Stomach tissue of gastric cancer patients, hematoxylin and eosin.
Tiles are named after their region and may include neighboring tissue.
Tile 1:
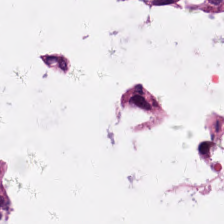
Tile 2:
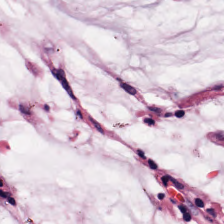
Tile 1: mucin.
Tile 2: mucin.